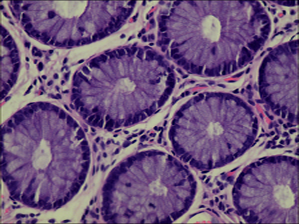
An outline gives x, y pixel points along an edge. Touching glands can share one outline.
Colorectal mucosa, biopsy, H&E.
Findings: bland colorectal crypts without dysplasia.
Glands:
(0, 26) (0, 99) (7, 93) (15, 81) (19, 65) (17, 51) (12, 38)
(37, 102) (0, 124) (0, 171) (13, 198) (31, 207) (55, 209) (82, 184) (88, 146) (83, 131) (67, 113) (47, 102)
(10, 7) (28, 34) (63, 46) (86, 44) (115, 31) (135, 0) (11, 0)
(160, 56) (145, 46) (93, 58) (74, 75) (71, 107) (88, 124) (108, 130) (148, 116) (166, 100) (174, 85)
(191, 174) (164, 152) (136, 153) (114, 167) (103, 186) (104, 219) (108, 223) (171, 223) (191, 203) (195, 189)
(157, 44) (188, 72) (226, 74) (261, 48) (269, 20) (257, 0) (176, 0) (170, 14) (159, 19)
(230, 93) (199, 94) (179, 109) (170, 128) (178, 157) (208, 169) (226, 164) (251, 145) (256, 119) (246, 104)
(298, 160) (289, 156) (269, 157) (243, 169) (235, 182) (233, 199) (248, 223) (298, 223)
(281, 44) (267, 54) (259, 68) (258, 83) (261, 98) (275, 114) (298, 122) (298, 40)